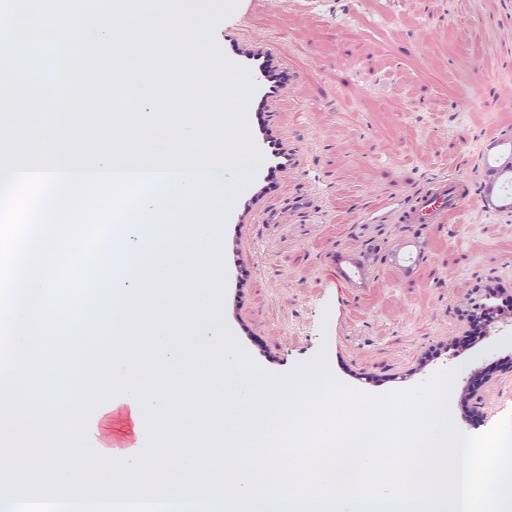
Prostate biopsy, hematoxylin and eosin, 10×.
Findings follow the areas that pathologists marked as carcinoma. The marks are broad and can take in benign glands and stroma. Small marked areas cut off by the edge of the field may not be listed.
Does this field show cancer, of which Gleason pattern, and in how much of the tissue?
Yes: adenocarcinoma of the prostate, Gleason pattern 3.
Pattern 3 in under 5% of the tissue.